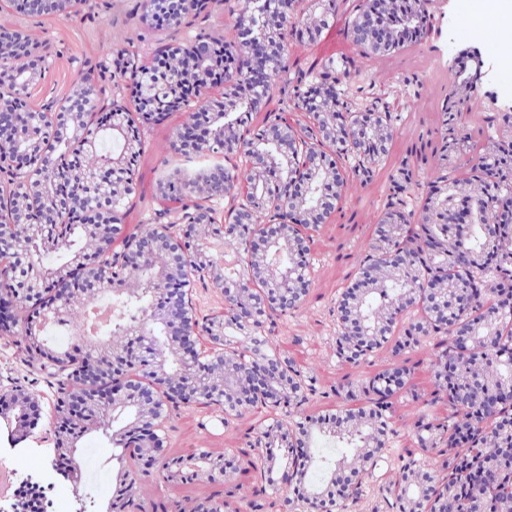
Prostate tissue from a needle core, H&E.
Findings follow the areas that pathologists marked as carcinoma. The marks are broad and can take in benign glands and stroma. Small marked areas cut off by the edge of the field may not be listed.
Diagnosis: adenocarcinoma
Gleason pattern 4: about 20% of the tissue